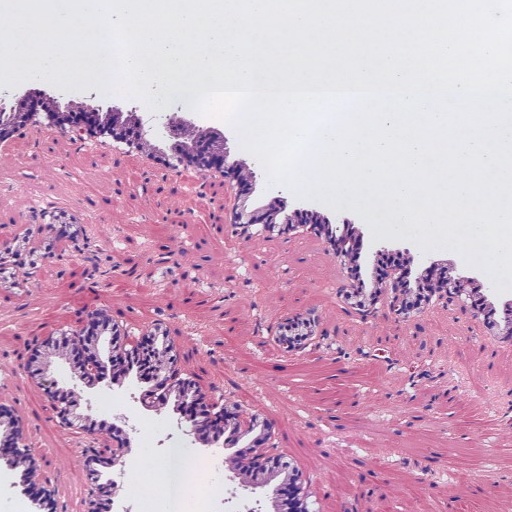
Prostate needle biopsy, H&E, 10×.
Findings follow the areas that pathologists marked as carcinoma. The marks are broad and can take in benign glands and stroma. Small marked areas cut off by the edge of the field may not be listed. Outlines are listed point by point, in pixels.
No carcinoma. Benign prostate.